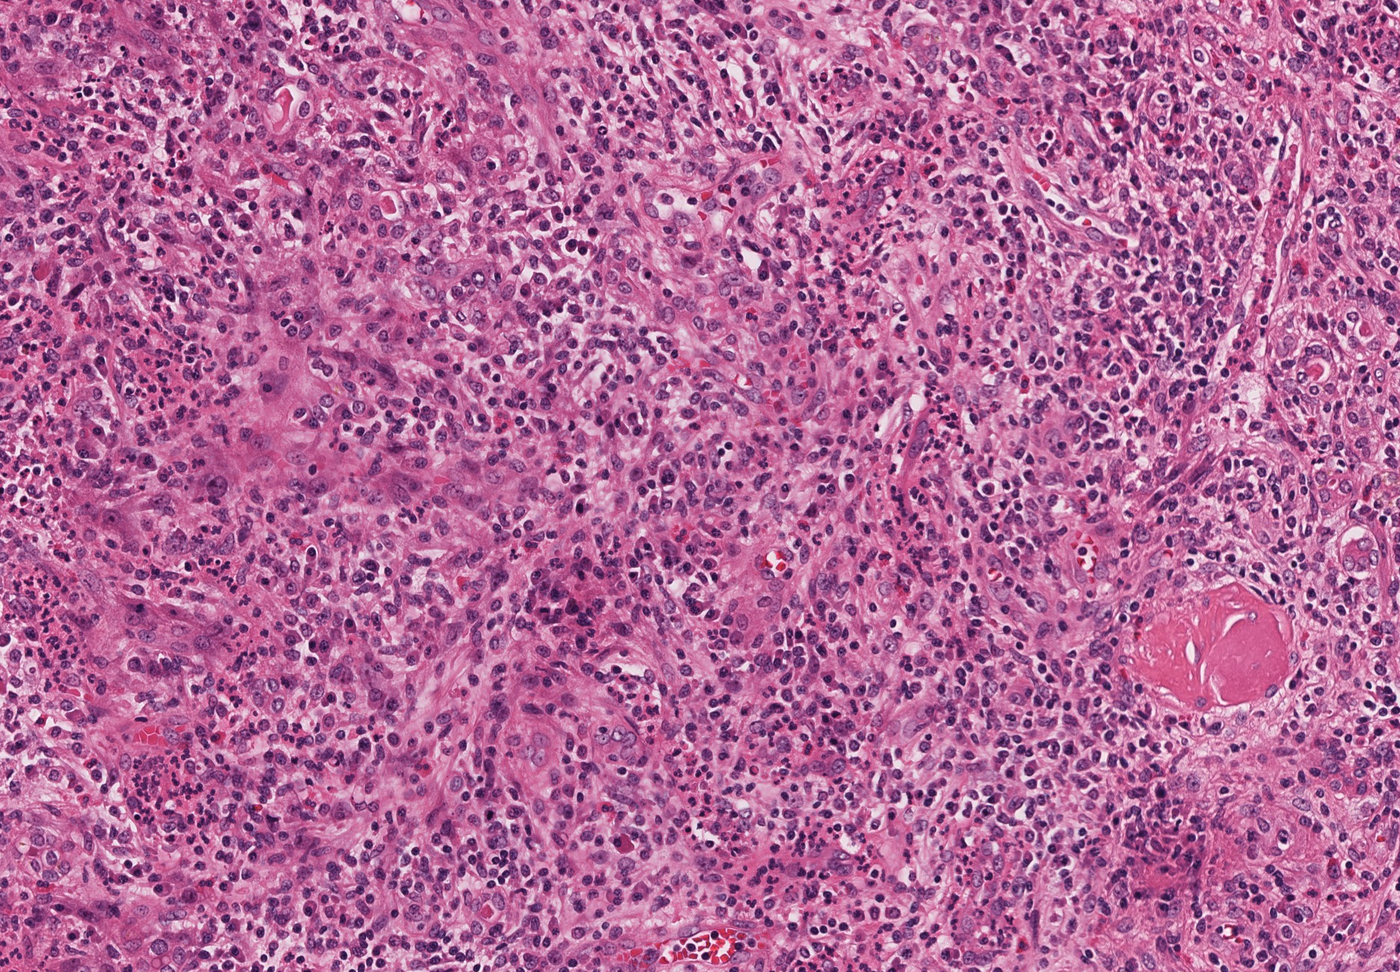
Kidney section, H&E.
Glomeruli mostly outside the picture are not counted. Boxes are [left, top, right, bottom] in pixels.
One sclerosed glomerulus.
Sclerosed:
- [1099, 587, 1296, 708]